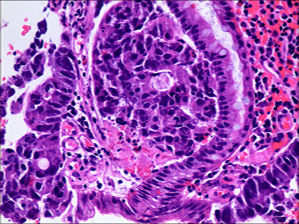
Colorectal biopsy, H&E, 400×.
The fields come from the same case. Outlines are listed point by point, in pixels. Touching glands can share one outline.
Tumor epithelium in the picture above:
(44, 21) (17, 59) (19, 73) (0, 86) (0, 213) (21, 222) (42, 212) (49, 216) (49, 207) (65, 194) (56, 173) (61, 159) (60, 108) (70, 99) (75, 79) (70, 50) (53, 44) (45, 48) (38, 39)
(132, 0) (106, 15) (111, 33) (92, 53) (99, 111) (171, 142) (186, 158) (155, 172) (130, 198) (78, 193) (75, 221) (198, 223) (210, 202) (183, 200) (176, 189) (207, 162) (229, 156) (247, 134) (253, 90) (246, 47) (224, 0)
(298, 140) (294, 140) (287, 149) (278, 156) (273, 170) (270, 173) (255, 176) (245, 182) (243, 192) (238, 197) (238, 204) (236, 207) (232, 208) (230, 204) (227, 203) (215, 212) (218, 223) (235, 223) (237, 220) (244, 220) (251, 217) (255, 211) (263, 213) (266, 210) (266, 208) (253, 204) (250, 199) (254, 198) (266, 188) (273, 192) (285, 180) (285, 172) (291, 167) (298, 165)
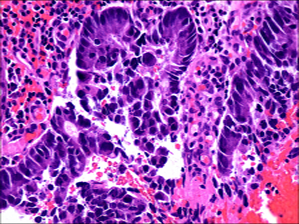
Tumor epithelium in the picture above:
(109, 136) (90, 132) (89, 121) (82, 116) (76, 120) (71, 103) (58, 107) (51, 119) (53, 130) (48, 131) (17, 166) (0, 170) (0, 209) (20, 200) (20, 186) (28, 181) (25, 175) (37, 176) (48, 165) (53, 176) (58, 174) (55, 200) (60, 205) (69, 180) (77, 174) (74, 165) (78, 161) (83, 163) (87, 157) (100, 150) (111, 151)
(92, 12) (83, 21) (77, 52) (78, 76) (86, 85) (78, 92) (81, 105) (93, 119) (107, 115) (123, 124) (121, 107) (128, 105) (135, 144) (144, 151) (152, 148) (148, 133) (159, 138) (169, 134) (174, 140) (172, 94) (178, 91) (177, 75) (185, 69) (195, 45) (189, 13) (183, 7) (169, 11) (149, 36) (141, 35) (120, 7) (105, 9) (98, 16)
(77, 183) (81, 188) (81, 195) (91, 209) (88, 213) (91, 223) (135, 223) (139, 219) (137, 215) (144, 205) (127, 195) (124, 189) (95, 189) (87, 183)
(164, 147) (159, 147) (154, 156) (151, 155) (149, 156) (148, 160) (151, 164) (157, 167) (160, 167) (163, 165) (166, 160) (166, 155) (167, 154) (167, 150)
(286, 7) (277, 8) (274, 10) (274, 15) (271, 18) (267, 17) (260, 31) (261, 35) (254, 38) (255, 53) (246, 60) (247, 71) (245, 77) (242, 79) (235, 78) (231, 93) (227, 101) (230, 111) (224, 120) (224, 128) (220, 135) (218, 149) (218, 167) (222, 173) (226, 170) (227, 166) (226, 155) (236, 147) (240, 139) (240, 135) (233, 132) (231, 127) (246, 121) (250, 114) (249, 108) (254, 96) (252, 89) (253, 81) (250, 77) (252, 75) (258, 77) (268, 75) (272, 71) (270, 64) (272, 62) (280, 63) (273, 54) (271, 47) (273, 37) (271, 32) (277, 32) (284, 24) (290, 24) (298, 20) (298, 15)
Diagnosis: adenocarcinoma.